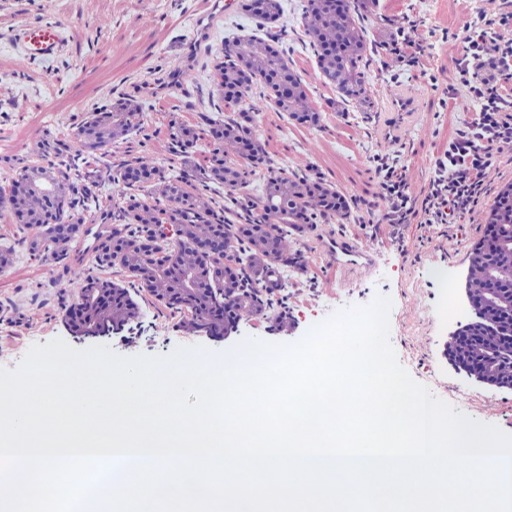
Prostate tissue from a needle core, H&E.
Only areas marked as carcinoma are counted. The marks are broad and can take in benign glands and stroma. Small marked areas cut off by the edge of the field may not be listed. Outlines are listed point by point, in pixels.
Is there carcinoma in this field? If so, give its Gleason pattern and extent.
Yes: prostatic adenocarcinoma, Gleason pattern 4.
Pattern 4 in about 50% of the tissue.
There is a cribriform component.
Pattern 4:
(378, 0) (290, 0) (331, 87) (324, 93) (280, 45) (282, 5) (245, 0) (243, 11) (262, 34) (225, 37) (224, 56) (207, 60) (208, 108) (193, 103) (187, 85) (203, 57) (193, 38) (178, 31) (163, 44) (174, 62) (171, 73) (153, 83) (134, 77) (117, 100) (82, 114) (64, 136) (72, 147) (63, 147) (44, 124) (27, 153) (0, 148) (0, 281) (30, 265) (54, 271) (72, 263) (48, 287) (74, 342) (111, 339) (133, 328) (141, 311) (121, 294) (125, 279) (172, 318) (189, 315) (192, 329) (180, 332) (186, 340) (224, 343) (244, 328) (283, 337) (301, 327) (301, 315) (266, 303) (282, 288) (280, 270) (309, 274) (285, 240) (313, 237) (311, 216) (342, 222) (349, 211) (329, 186) (275, 164) (253, 122) (271, 108) (315, 134) (323, 126) (325, 98) (363, 108) (367, 90) (359, 64) (366, 52) (398, 72) (419, 75)
(511, 176) (466, 239) (463, 270) (473, 306) (437, 341) (437, 368) (447, 366) (440, 376) (452, 385) (511, 392)